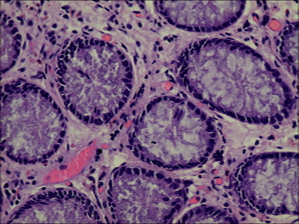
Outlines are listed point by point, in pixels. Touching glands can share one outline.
Endoscopic biopsy of the large bowel, hematoxylin and eosin.
The tissue shows benign colorectal glands without dysplasia.
Crypts:
(4, 14) (0, 17) (0, 73) (12, 66) (19, 52) (20, 43) (16, 28)
(20, 78) (13, 85) (6, 84) (5, 90) (0, 92) (0, 149) (5, 149) (10, 158) (27, 163) (50, 156) (61, 142) (64, 129) (55, 101)
(101, 223) (89, 200) (74, 191) (38, 195) (14, 212) (7, 223)
(79, 38) (58, 57) (60, 91) (65, 105) (80, 118) (96, 124) (107, 122) (128, 95) (128, 63) (110, 44)
(114, 174) (107, 200) (112, 223) (171, 223) (173, 213) (184, 206) (187, 189) (178, 179) (173, 181) (137, 168) (121, 168)
(213, 118) (206, 119) (182, 92) (159, 97) (148, 104) (134, 125) (128, 147) (159, 166) (192, 168) (205, 162) (214, 144)
(155, 0) (157, 10) (170, 23) (191, 31) (220, 29) (237, 19) (244, 0)
(178, 57) (177, 81) (211, 109) (241, 121) (272, 123) (286, 117) (294, 102) (278, 72) (234, 39) (200, 40)
(178, 223) (228, 223) (228, 222) (224, 219) (225, 209) (215, 210) (212, 207) (202, 205) (187, 211)
(238, 166) (234, 185) (244, 199) (269, 214) (298, 214) (298, 153) (266, 152) (249, 157)
(298, 22) (291, 23) (284, 31) (280, 47) (282, 56) (292, 66) (294, 74) (298, 72)